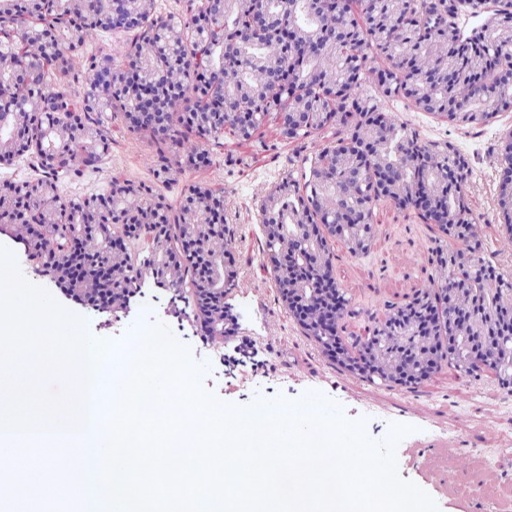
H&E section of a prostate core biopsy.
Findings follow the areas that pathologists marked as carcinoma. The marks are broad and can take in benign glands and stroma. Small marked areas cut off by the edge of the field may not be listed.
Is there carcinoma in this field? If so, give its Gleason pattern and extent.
Yes: adenocarcinoma, Gleason pattern 4.
Pattern 4 in nearly all of the tissue.
Cribriform pattern: absent.